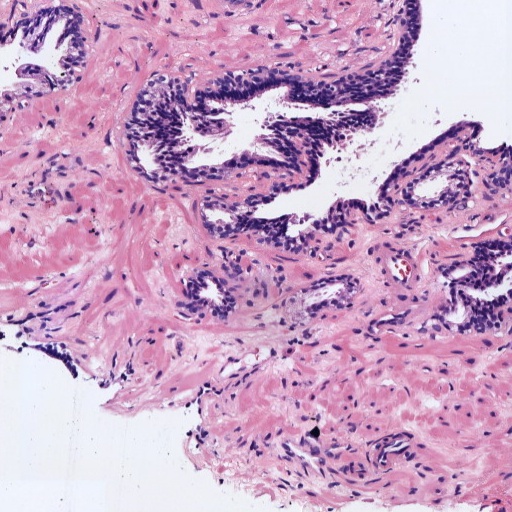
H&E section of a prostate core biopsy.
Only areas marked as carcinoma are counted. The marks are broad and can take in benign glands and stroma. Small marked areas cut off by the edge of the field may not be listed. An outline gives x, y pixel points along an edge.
No carcinoma. Benign prostate.